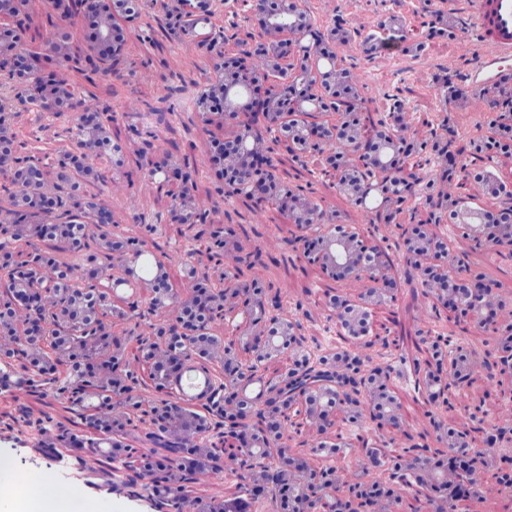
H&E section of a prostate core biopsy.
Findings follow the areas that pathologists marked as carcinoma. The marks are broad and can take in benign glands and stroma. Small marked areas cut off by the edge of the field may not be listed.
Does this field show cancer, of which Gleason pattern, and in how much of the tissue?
Yes: adenocarcinoma, Gleason pattern 4.
Pattern 4 in nearly all of the tissue.